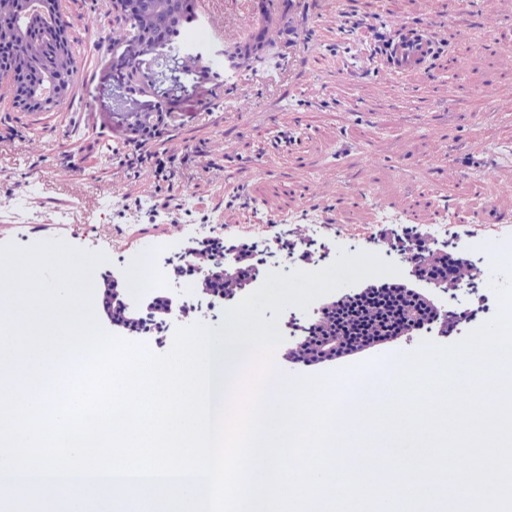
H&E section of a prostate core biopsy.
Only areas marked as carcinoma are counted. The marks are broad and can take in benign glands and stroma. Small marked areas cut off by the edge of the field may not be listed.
Adenocarcinoma of the prostate, Gleason pattern 4 in about 25% of the tissue.
Cribriform glands are present.